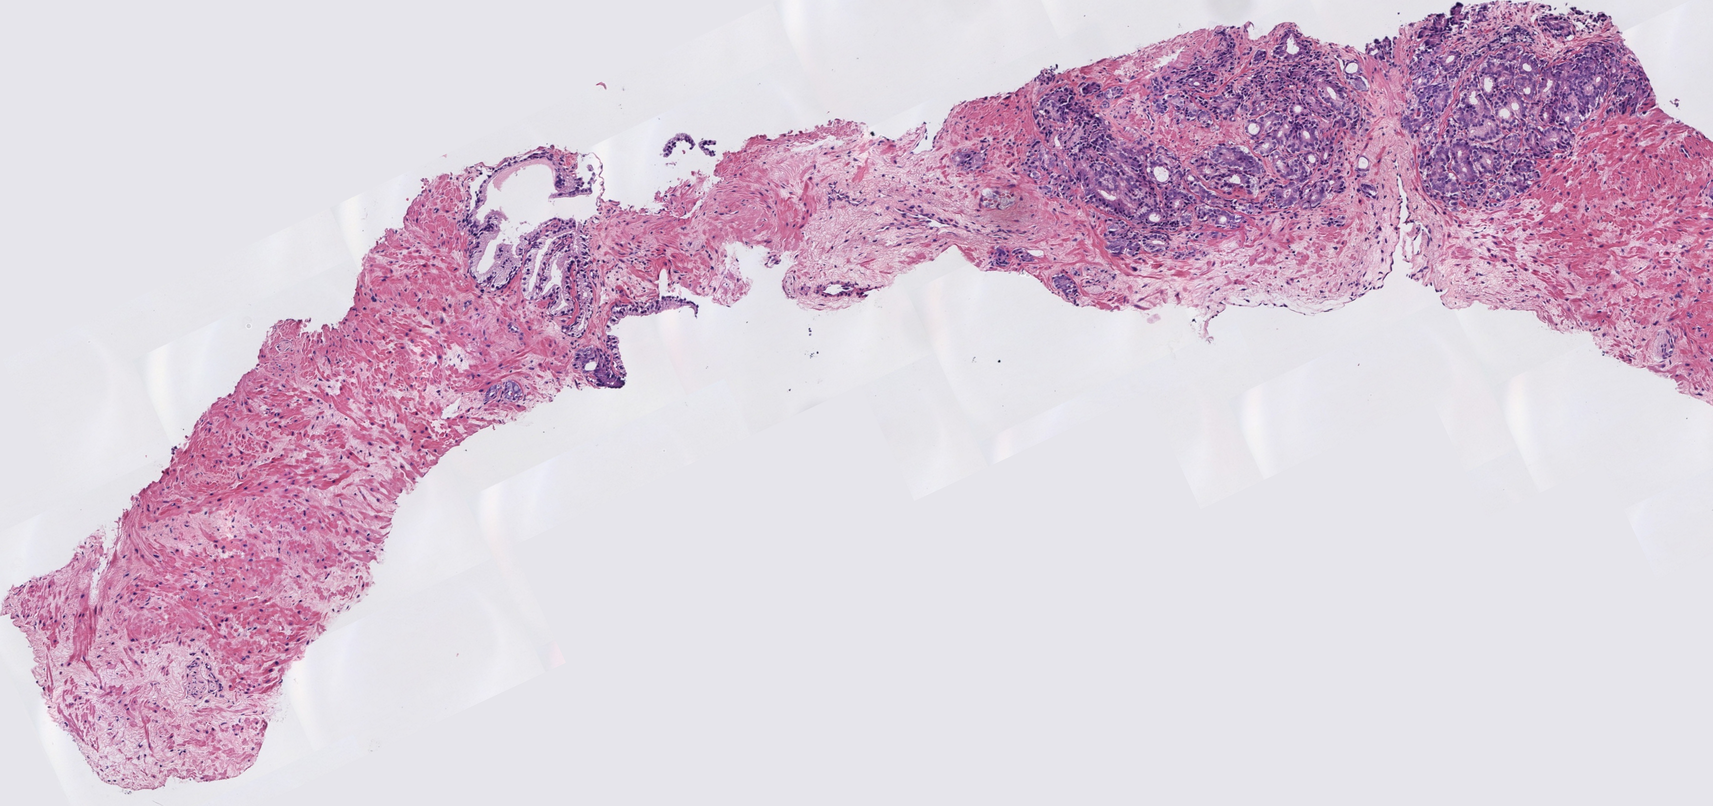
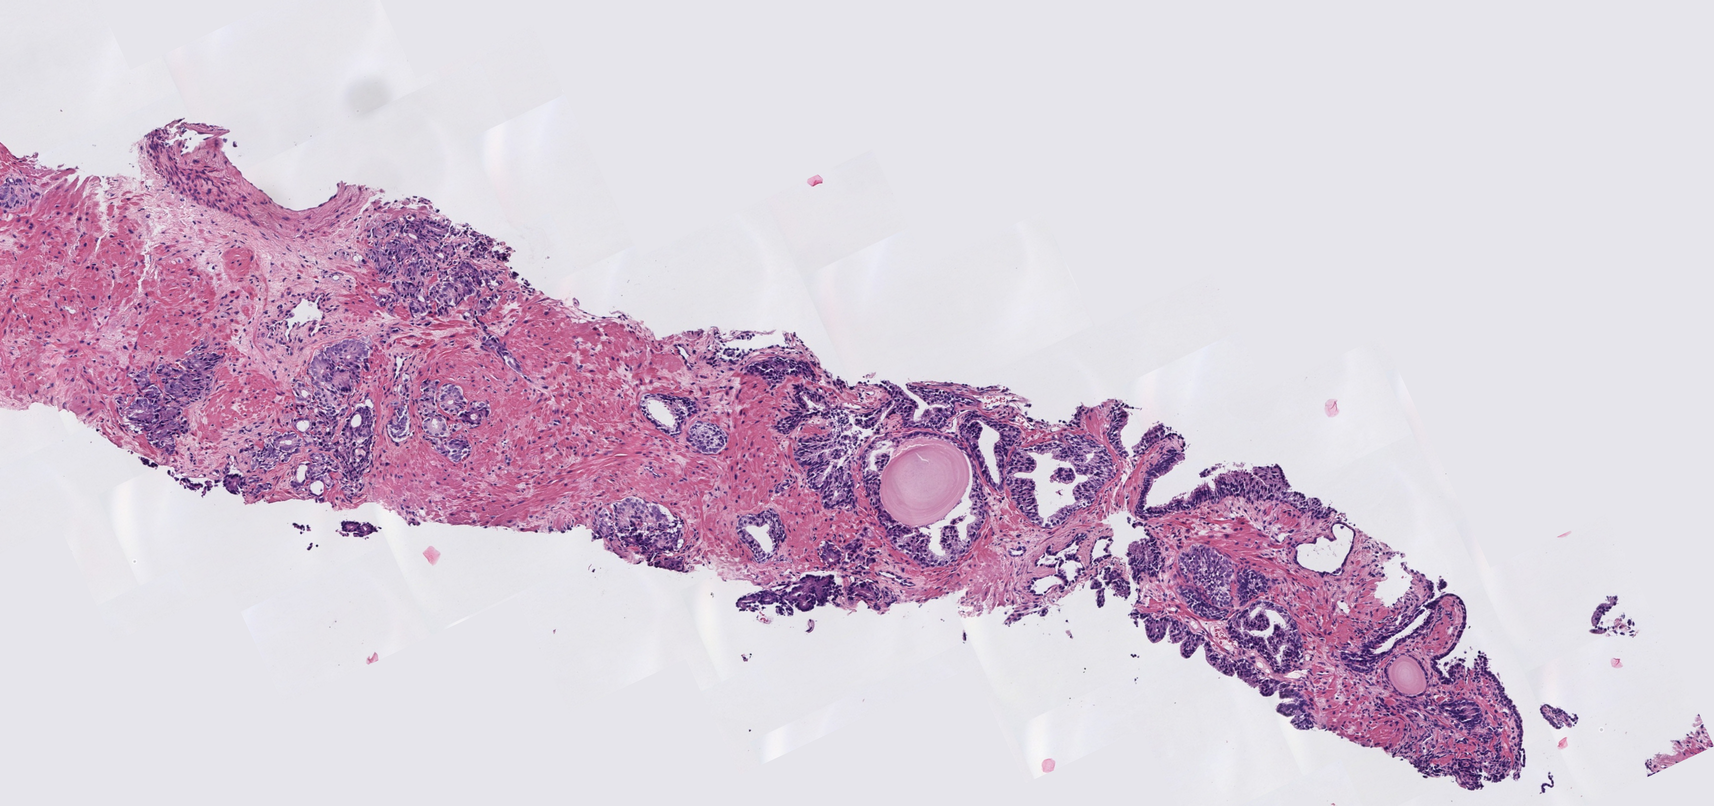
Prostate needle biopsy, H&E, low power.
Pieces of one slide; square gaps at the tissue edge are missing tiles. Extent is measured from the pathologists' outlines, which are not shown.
Adenocarcinoma of the prostate, Gleason score 4+3=7, grade group 3.
Carcinoma involves about 20% of the tissue.
Pattern 4 makes up nearly all of the tumor.